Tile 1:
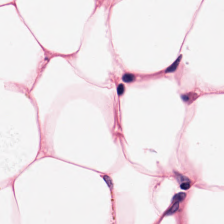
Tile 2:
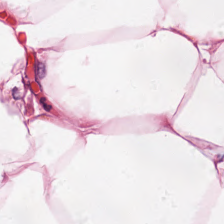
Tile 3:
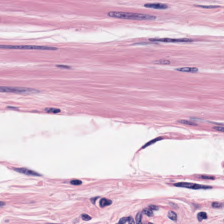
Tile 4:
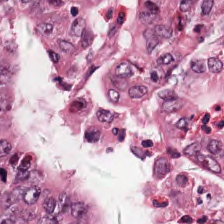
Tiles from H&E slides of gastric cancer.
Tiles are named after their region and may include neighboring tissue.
Tile 1: adipose tissue.
Tile 2: adipose tissue.
Tile 3: smooth muscle.
Tile 4: tumor epithelium.